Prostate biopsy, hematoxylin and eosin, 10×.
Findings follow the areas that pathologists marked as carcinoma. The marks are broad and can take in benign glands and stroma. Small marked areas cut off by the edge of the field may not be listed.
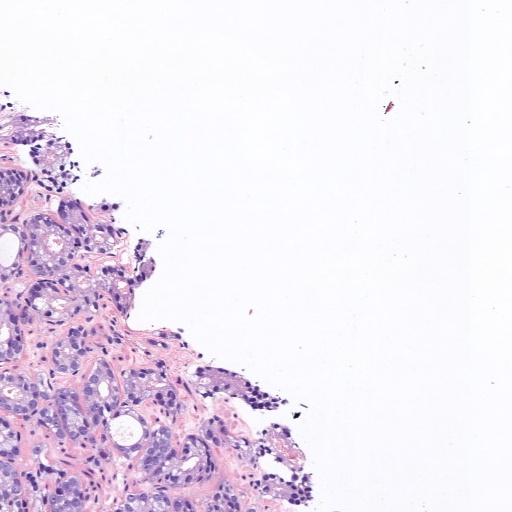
Diagnosis: adenocarcinoma
Gleason pattern 3: nearly all of the tissue